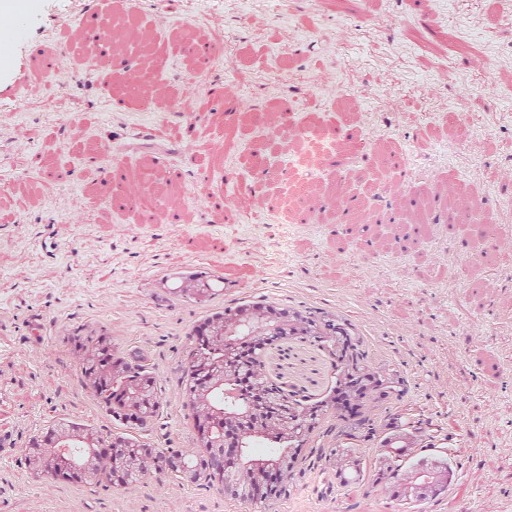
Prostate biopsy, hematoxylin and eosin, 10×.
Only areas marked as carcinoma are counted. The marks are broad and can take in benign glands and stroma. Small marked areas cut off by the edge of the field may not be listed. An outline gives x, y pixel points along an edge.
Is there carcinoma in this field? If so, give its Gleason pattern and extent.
Yes: adenocarcinoma of the prostate, Gleason pattern 4.
Pattern 4 in about 20% of the tissue.
Cribriform pattern: absent.
Pattern 4:
(451, 487) (443, 459) (430, 451) (420, 431) (386, 429) (395, 415) (414, 408) (405, 405) (414, 400) (407, 385) (350, 370) (325, 400) (296, 404) (269, 387) (261, 367) (268, 343) (315, 344) (342, 366) (359, 343) (356, 347) (350, 327) (314, 305) (240, 303) (193, 326) (181, 365) (182, 399) (195, 435) (191, 452) (178, 447) (184, 419) (177, 411) (163, 414) (167, 392) (160, 357) (149, 347) (123, 346) (118, 331) (104, 320) (81, 324) (57, 352) (71, 357) (79, 384) (106, 420) (15, 423) (0, 431) (0, 456) (14, 456) (24, 474) (65, 479) (101, 494) (167, 472) (186, 489) (215, 482) (230, 499) (254, 506) (279, 503) (294, 484) (307, 482) (312, 501) (326, 504) (372, 479) (392, 504) (418, 511) (437, 504)